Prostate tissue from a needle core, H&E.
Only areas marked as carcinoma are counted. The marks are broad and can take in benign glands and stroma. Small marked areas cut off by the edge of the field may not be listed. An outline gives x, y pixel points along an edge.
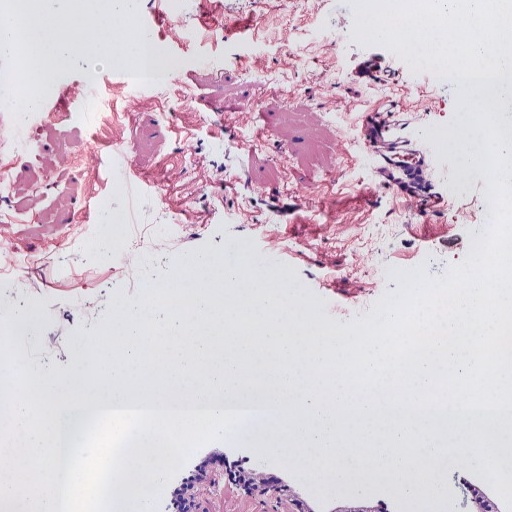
Benign prostatic tissue; no carcinoma.